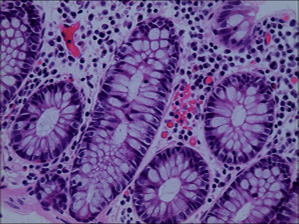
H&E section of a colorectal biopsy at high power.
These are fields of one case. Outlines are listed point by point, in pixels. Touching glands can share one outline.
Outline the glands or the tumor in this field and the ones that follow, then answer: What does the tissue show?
Crypts in the picture above:
(31, 0) (0, 0) (0, 112) (36, 57) (40, 19)
(71, 84) (50, 84) (27, 100) (16, 119) (10, 143) (20, 156) (44, 161) (56, 157) (68, 144) (81, 113) (81, 103)
(47, 172) (36, 183) (35, 191) (38, 200) (45, 210) (53, 207) (61, 212) (66, 201) (64, 180) (56, 172)
(166, 18) (140, 26) (107, 70) (72, 168) (70, 214) (77, 220) (94, 218) (130, 182) (159, 124) (165, 84) (179, 56)
(196, 151) (188, 147) (166, 149) (136, 179) (136, 209) (146, 223) (180, 223) (203, 203) (207, 171)
(298, 178) (290, 188) (284, 160) (275, 154) (261, 159) (232, 182) (201, 223) (298, 223)
(231, 75) (212, 90) (208, 100) (206, 140) (219, 159) (245, 162) (271, 132) (274, 101) (268, 97) (271, 89) (258, 77)
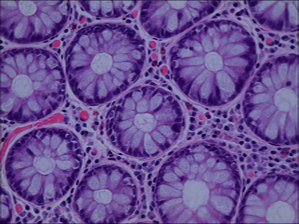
Crypts in the picture above:
(0, 35) (19, 43) (45, 40) (54, 35) (64, 24) (69, 11) (68, 0) (0, 0)
(12, 49) (0, 54) (0, 114) (13, 121) (36, 120) (55, 109) (64, 98) (63, 71) (55, 56) (46, 50)
(62, 129) (33, 130) (10, 148) (5, 165) (7, 181) (24, 199) (36, 204) (57, 199) (76, 178) (81, 153) (74, 137)
(111, 23) (87, 26) (68, 46) (66, 72) (71, 89) (89, 105) (107, 101) (139, 76) (143, 40) (135, 38) (135, 31)
(98, 166) (89, 171) (76, 188) (74, 209) (84, 223) (119, 223) (134, 209) (136, 188) (130, 176) (117, 166)
(79, 0) (90, 14) (102, 17) (117, 17) (135, 4) (135, 0)
(162, 88) (133, 89) (112, 104) (106, 115) (107, 134) (124, 153) (152, 156) (176, 139) (183, 116) (177, 102)
(141, 23) (151, 35) (170, 37) (212, 12) (219, 0) (143, 0)
(231, 156) (209, 146) (174, 153) (160, 169) (153, 194) (163, 223) (229, 223) (240, 185)
(232, 21) (199, 25) (178, 42) (171, 55) (171, 77) (196, 102) (219, 105) (231, 100) (255, 63) (253, 40)
(298, 179) (275, 175) (254, 182) (243, 197) (237, 223) (298, 223)
(296, 54) (277, 57) (265, 63) (246, 91) (243, 101) (246, 124) (269, 142) (298, 143)
(249, 0) (252, 15) (258, 22) (266, 24) (271, 29) (298, 30) (298, 0)
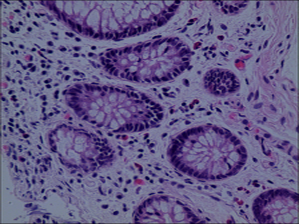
Crypts in the picture above:
(41, 0) (43, 5) (66, 21) (74, 31) (83, 31) (91, 37) (114, 40) (140, 34) (152, 25) (163, 25) (173, 14) (179, 0)
(49, 135) (52, 150) (68, 167) (89, 171) (112, 159) (110, 149) (94, 134) (62, 124)
(67, 91) (71, 96) (69, 104) (78, 116) (114, 131) (156, 127) (162, 116) (160, 107) (144, 94) (94, 84) (77, 84)
(193, 52) (177, 38) (163, 38) (102, 56) (102, 62) (111, 74) (131, 80) (168, 80) (190, 68)
(135, 211) (135, 223) (204, 223) (168, 195) (146, 199)
(171, 140) (167, 150) (170, 162) (186, 174) (197, 177) (231, 175) (243, 165) (246, 156) (244, 148) (228, 130) (212, 124) (188, 129)
(204, 78) (205, 86) (212, 93) (223, 94) (233, 90) (238, 85) (237, 77) (228, 72) (210, 70) (206, 73)
(213, 0) (213, 2) (226, 13) (236, 10) (239, 7) (243, 6) (246, 0)
(298, 193) (291, 194) (284, 188) (263, 192) (256, 198) (253, 205) (254, 215) (258, 222) (298, 223)
Benign colorectal glands without dysplasia.